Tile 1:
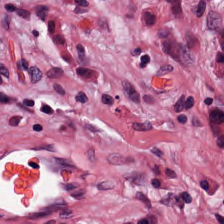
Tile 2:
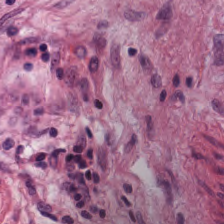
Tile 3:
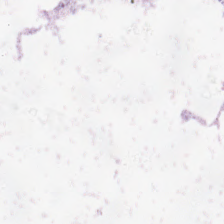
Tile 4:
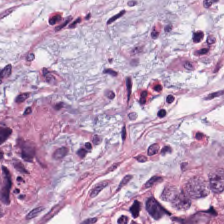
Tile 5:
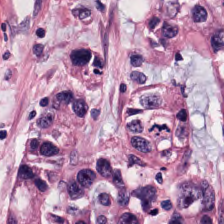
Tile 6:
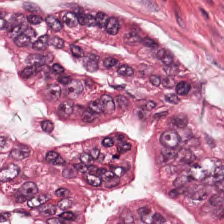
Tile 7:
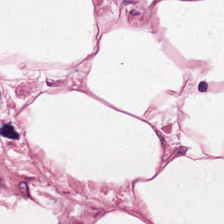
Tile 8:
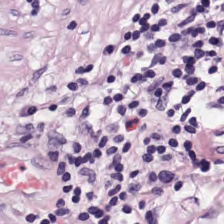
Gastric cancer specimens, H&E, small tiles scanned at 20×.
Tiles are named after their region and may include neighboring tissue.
Tile 1: stroma.
Tile 2: stroma.
Tile 3: mucin.
Tile 4: stroma.
Tile 5: tumor epithelium.
Tile 6: tumor epithelium.
Tile 7: adipose tissue.
Tile 8: lymphocyte aggregate.